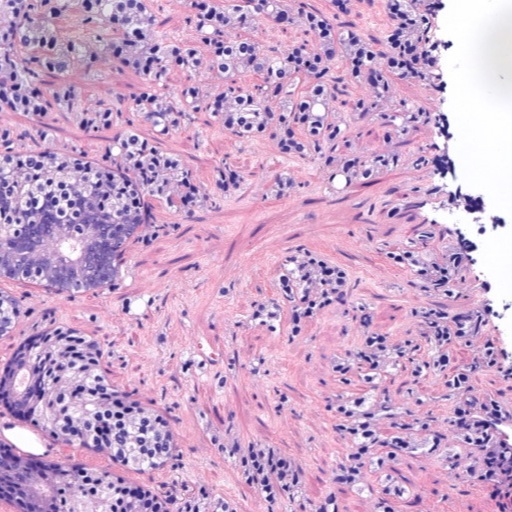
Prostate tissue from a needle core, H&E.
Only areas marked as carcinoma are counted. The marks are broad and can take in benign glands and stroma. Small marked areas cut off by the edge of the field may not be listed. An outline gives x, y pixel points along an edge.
Adenocarcinoma, Gleason pattern 5 in under 5% of the tissue.
Pattern 5:
(308, 248) (285, 257) (276, 279) (278, 290) (289, 305) (289, 343) (302, 334) (307, 316) (315, 318) (334, 302) (344, 304) (349, 301) (349, 273) (328, 259) (314, 257)